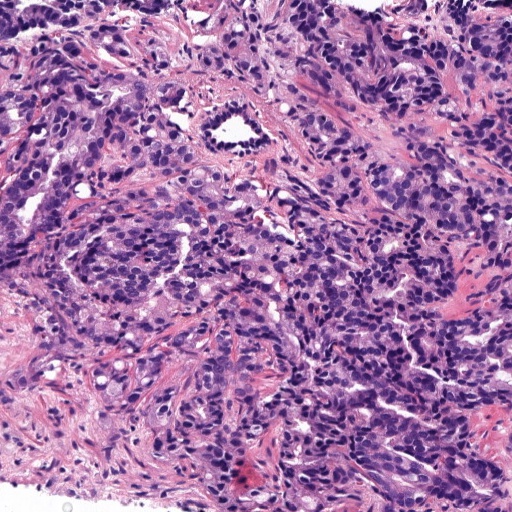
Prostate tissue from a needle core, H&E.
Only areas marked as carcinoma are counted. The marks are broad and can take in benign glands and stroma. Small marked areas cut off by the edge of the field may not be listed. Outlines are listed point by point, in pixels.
Adenocarcinoma, Gleason pattern 4 in about 5% of the tissue.
Pattern 4:
(138, 74) (93, 80) (74, 61) (43, 48) (30, 57) (20, 88) (0, 93) (0, 264) (30, 255) (59, 234) (59, 207) (69, 190) (90, 173) (114, 123) (148, 100)